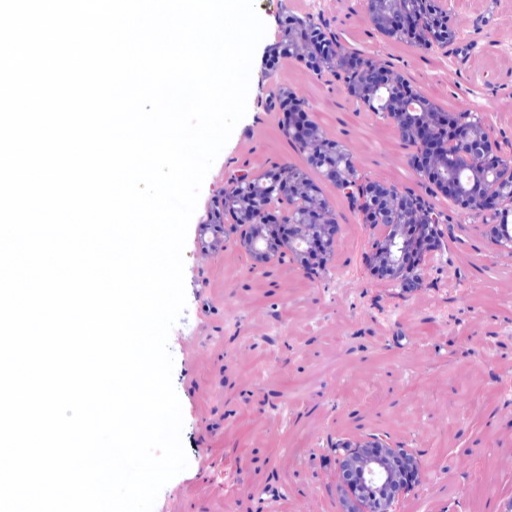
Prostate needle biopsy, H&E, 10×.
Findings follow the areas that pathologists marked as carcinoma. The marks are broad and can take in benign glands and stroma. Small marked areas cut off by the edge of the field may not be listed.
Adenocarcinoma, Gleason pattern 4 in about 35% of the tissue.